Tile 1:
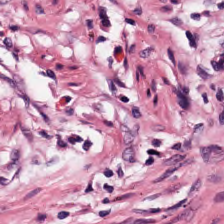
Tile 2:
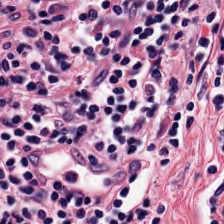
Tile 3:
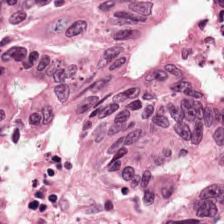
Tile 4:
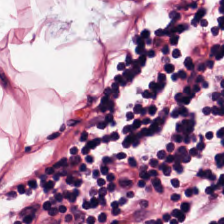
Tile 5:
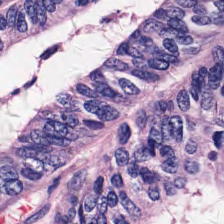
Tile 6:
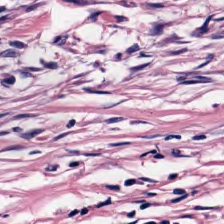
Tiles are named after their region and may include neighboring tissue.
Stomach tissue of gastric cancer patients, hematoxylin and eosin.
Tile 1: stroma.
Tile 2: lymphocyte aggregate.
Tile 3: tumor epithelium.
Tile 4: lymphocyte aggregate.
Tile 5: tumor epithelium.
Tile 6: stroma.